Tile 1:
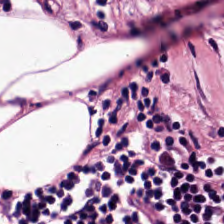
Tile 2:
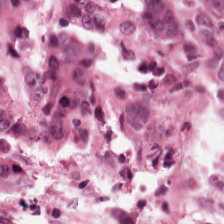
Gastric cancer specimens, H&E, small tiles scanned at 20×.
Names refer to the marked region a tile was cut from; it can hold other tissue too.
Tile 1: lymphocyte aggregate.
Tile 2: tumor epithelium.